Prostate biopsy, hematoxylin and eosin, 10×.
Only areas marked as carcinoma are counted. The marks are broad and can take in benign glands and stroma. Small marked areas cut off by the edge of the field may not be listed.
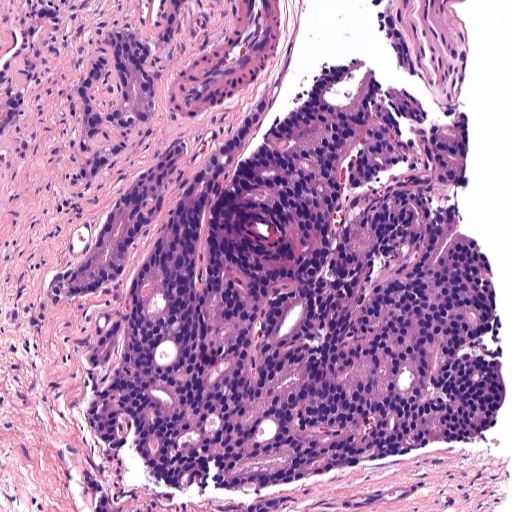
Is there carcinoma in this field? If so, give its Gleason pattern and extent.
Yes: prostatic adenocarcinoma, Gleason pattern 4.
Pattern 4 in about 50% of the tissue.
There is a cribriform component.